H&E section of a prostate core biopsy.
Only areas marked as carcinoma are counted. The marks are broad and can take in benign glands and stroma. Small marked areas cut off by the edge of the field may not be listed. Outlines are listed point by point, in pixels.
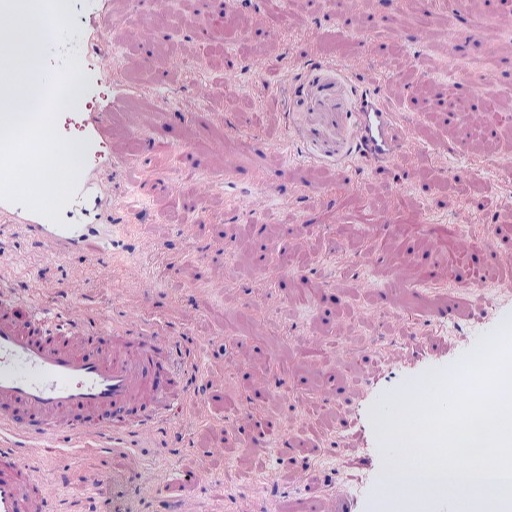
No carcinoma. Benign prostate.